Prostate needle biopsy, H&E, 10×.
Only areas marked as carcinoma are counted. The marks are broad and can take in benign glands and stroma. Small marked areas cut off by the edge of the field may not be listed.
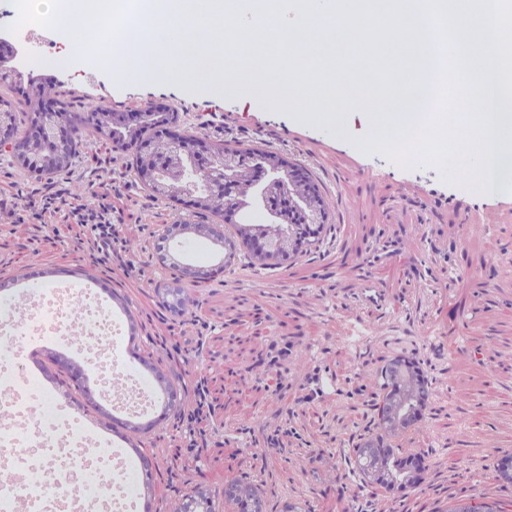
Adenocarcinoma of the prostate, Gleason pattern 3 in about 25% of the tissue.